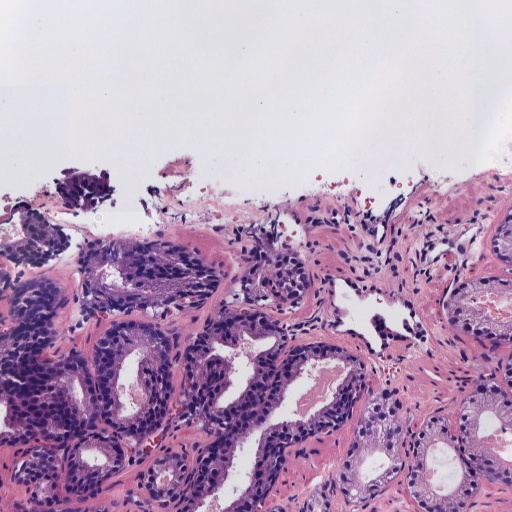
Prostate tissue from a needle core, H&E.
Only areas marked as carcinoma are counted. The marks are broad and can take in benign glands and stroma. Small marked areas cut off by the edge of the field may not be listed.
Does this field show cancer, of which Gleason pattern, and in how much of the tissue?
Yes: adenocarcinoma of the prostate, Gleason pattern 3.
Pattern 3 in about 70% of the tissue.